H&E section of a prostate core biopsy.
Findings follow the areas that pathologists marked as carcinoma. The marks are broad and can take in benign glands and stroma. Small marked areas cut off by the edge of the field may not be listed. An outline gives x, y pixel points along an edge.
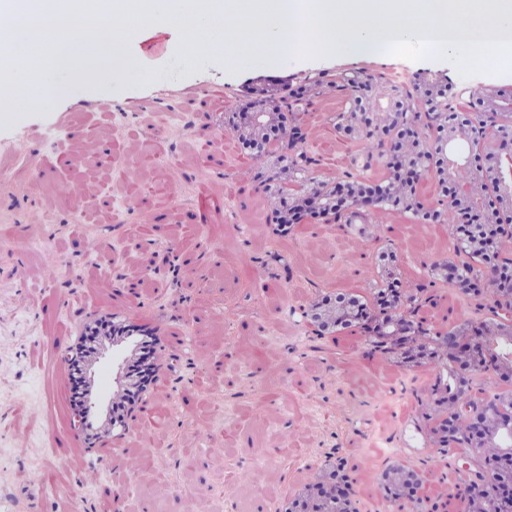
Prostatic adenocarcinoma, Gleason pattern 4 in about 35% of the tissue.
Cribriform pattern: absent.
Pattern 4:
239,82 229,133 248,155 294,152 314,116 344,92 331,129 352,143 345,170 328,178 317,157 269,158 258,166 267,236 279,239 304,222 369,237 375,212 437,221 442,234 452,232 450,263 418,265 404,290 398,229 383,222 362,293 325,291 311,305 293,307 295,330 311,346 351,334 362,340 366,364 389,361 400,371 433,366 399,434 413,460 387,464 377,489 409,511 511,511 511,96 457,89 435,73 344,68
282,511 379,510 371,502 362,500 358,493 358,481 352,461 330,433 320,460 313,464 294,488